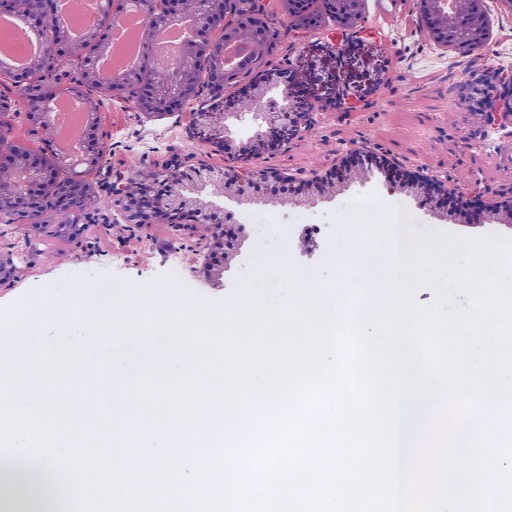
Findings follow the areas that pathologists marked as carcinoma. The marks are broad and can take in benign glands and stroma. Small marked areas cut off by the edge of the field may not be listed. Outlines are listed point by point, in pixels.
Prostate tissue from a needle core, H&E.
Diagnosis: prostatic adenocarcinoma
Gleason pattern 3: about 75% of the tissue
Pattern 3:
0,0 0,284 215,238 164,211 181,163 331,124 479,120 511,154 511,0